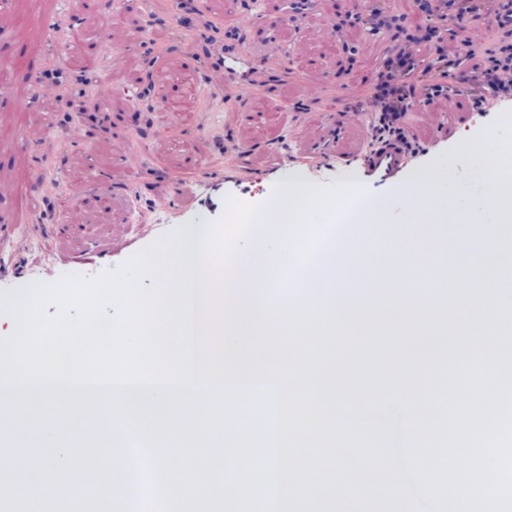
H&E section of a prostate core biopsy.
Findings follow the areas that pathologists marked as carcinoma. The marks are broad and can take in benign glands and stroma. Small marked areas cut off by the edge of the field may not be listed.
No carcinoma. Benign prostate.